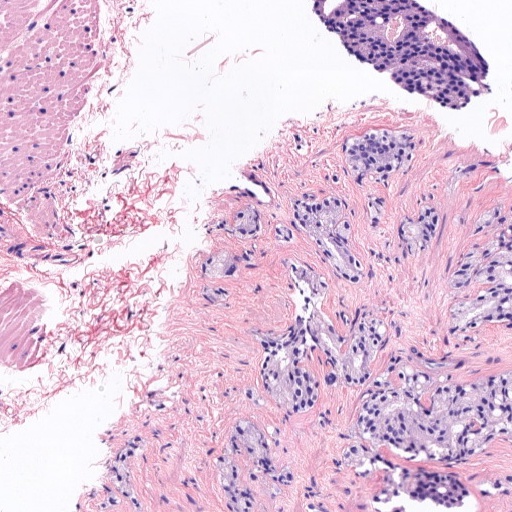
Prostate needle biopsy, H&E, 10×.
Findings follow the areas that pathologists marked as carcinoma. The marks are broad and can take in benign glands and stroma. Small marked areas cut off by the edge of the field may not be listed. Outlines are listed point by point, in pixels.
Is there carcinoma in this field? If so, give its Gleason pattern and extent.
Yes: adenocarcinoma, Gleason pattern 4.
Pattern 4 in about 10% of the tissue.
Pattern 4:
(356, 402) (356, 425) (365, 446) (373, 451) (393, 449) (426, 466) (462, 464) (504, 439) (511, 443) (511, 368) (480, 373) (468, 381) (451, 377) (422, 396) (434, 377) (407, 363) (390, 380) (369, 386)
(511, 197) (476, 221) (470, 251) (449, 278) (454, 295) (444, 324) (453, 336) (474, 336) (486, 323) (511, 323)